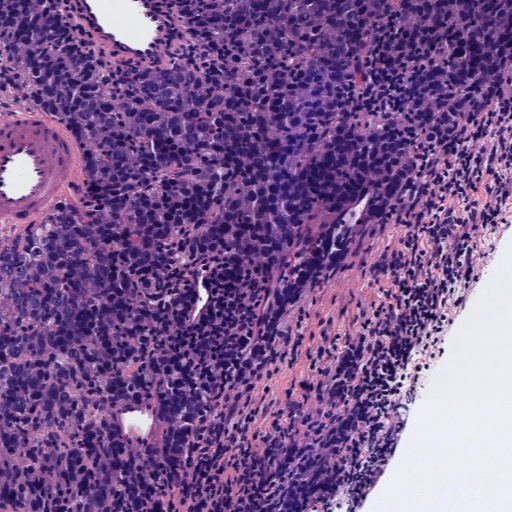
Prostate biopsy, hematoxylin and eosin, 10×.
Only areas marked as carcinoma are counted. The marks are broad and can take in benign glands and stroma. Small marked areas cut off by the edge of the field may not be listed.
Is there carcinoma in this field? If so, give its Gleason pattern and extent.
Yes: adenocarcinoma of the prostate, Gleason pattern 5.
Pattern 5 in about 65% of the tissue.